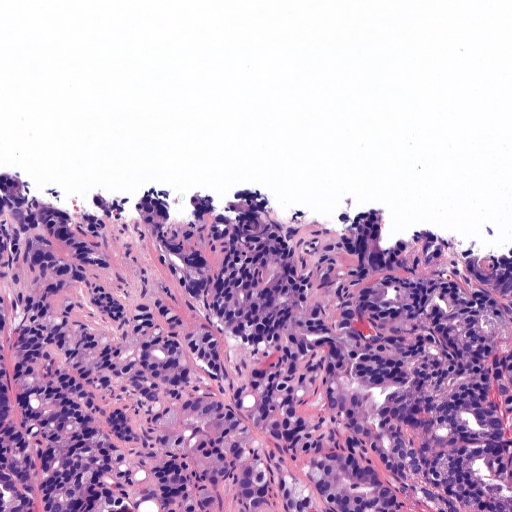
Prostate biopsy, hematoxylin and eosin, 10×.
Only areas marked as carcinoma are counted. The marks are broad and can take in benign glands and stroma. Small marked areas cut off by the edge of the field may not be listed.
Adenocarcinoma, Gleason pattern 4 in about 15% of the tissue.